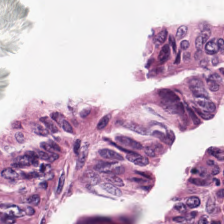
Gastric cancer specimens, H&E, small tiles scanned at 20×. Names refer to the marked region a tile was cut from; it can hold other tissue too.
Region of tumor epithelium.
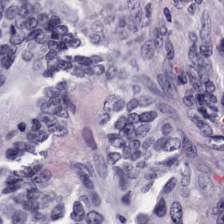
Region of tumor epithelium.